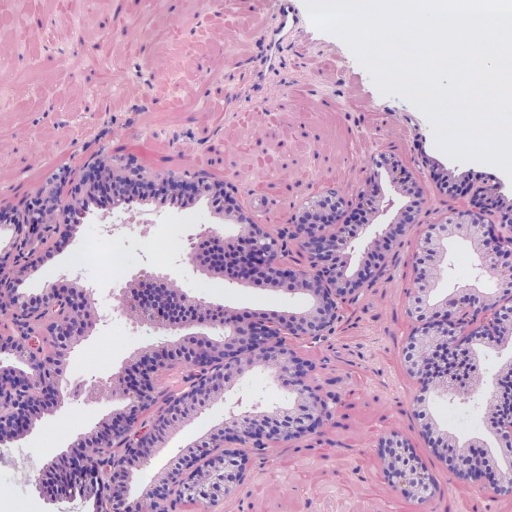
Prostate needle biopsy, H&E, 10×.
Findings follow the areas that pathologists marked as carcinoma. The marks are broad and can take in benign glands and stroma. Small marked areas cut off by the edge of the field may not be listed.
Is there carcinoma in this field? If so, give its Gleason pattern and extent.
No carcinoma. Benign prostate.